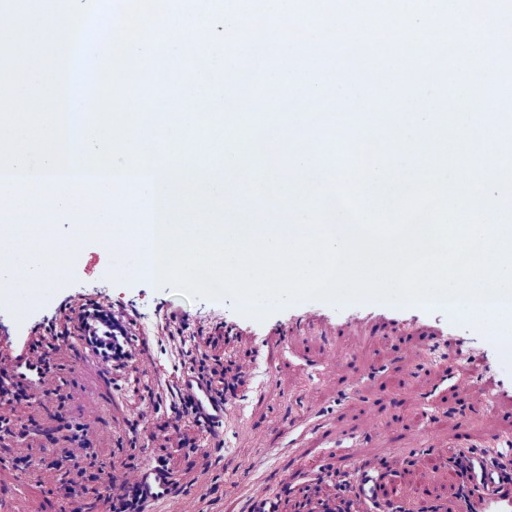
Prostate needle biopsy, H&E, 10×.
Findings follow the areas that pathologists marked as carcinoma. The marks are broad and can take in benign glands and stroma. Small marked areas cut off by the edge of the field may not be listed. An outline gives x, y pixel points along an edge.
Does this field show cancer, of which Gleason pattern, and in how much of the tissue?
No carcinoma. Benign prostate.